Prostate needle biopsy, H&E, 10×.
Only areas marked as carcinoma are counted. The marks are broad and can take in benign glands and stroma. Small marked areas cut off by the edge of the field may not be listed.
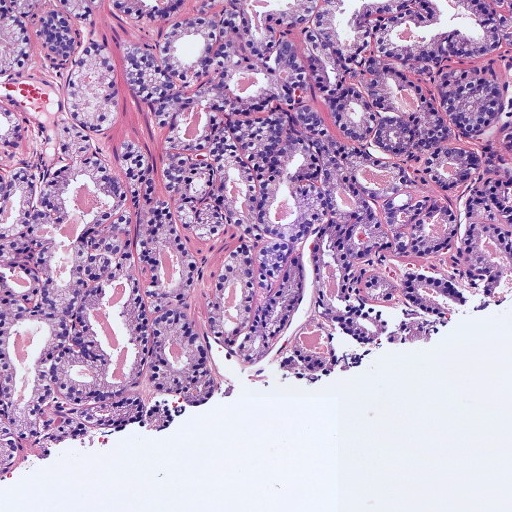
Prostatic adenocarcinoma, Gleason pattern 3 in nearly all of the tissue.